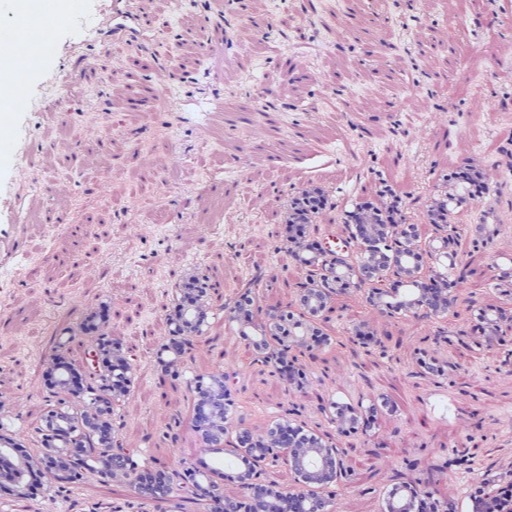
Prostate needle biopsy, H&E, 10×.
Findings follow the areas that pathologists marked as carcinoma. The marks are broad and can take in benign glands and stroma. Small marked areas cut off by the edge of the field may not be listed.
Prostatic adenocarcinoma, Gleason pattern 4 in about 10% of the tissue.